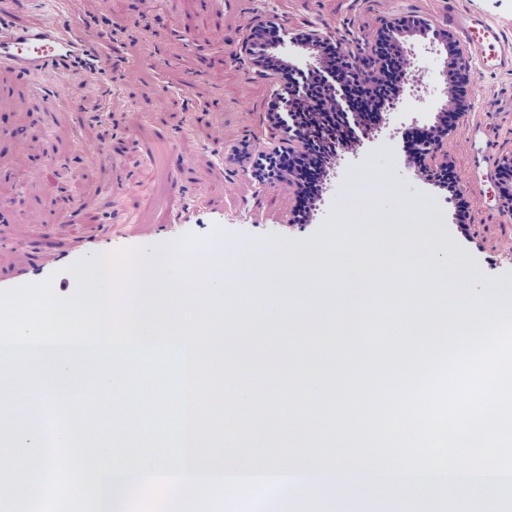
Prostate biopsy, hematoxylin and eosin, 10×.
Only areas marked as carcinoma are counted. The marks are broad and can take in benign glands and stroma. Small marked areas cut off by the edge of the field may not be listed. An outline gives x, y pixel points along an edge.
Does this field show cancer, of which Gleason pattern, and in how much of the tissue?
Benign prostatic tissue; no carcinoma.